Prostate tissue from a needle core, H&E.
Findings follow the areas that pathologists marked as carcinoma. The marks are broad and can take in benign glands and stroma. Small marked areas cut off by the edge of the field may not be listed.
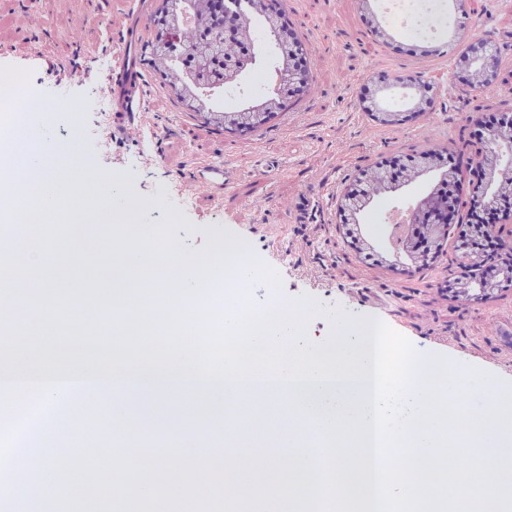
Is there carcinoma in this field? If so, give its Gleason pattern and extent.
Yes: adenocarcinoma, Gleason patterns 4 and 3.
Pattern 4 in about 35% and pattern 3 in about 10% of the tissue.
Cribriform pattern: absent.